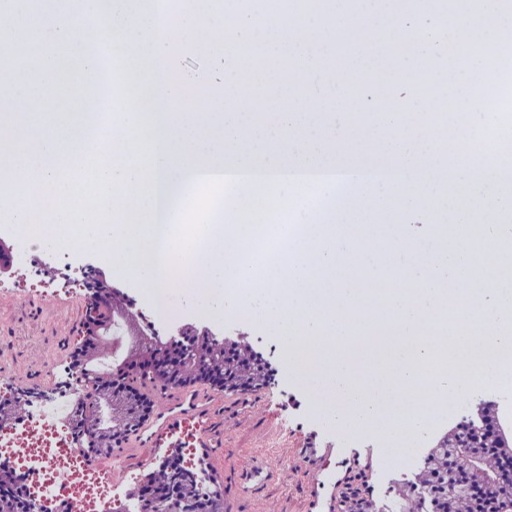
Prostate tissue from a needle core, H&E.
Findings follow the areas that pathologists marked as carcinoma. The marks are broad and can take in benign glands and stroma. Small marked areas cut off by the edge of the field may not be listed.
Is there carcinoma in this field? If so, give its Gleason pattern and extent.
Yes: adenocarcinoma, Gleason pattern 4.
Pattern 4 in about 15% of the tissue.
No cribriform glands.